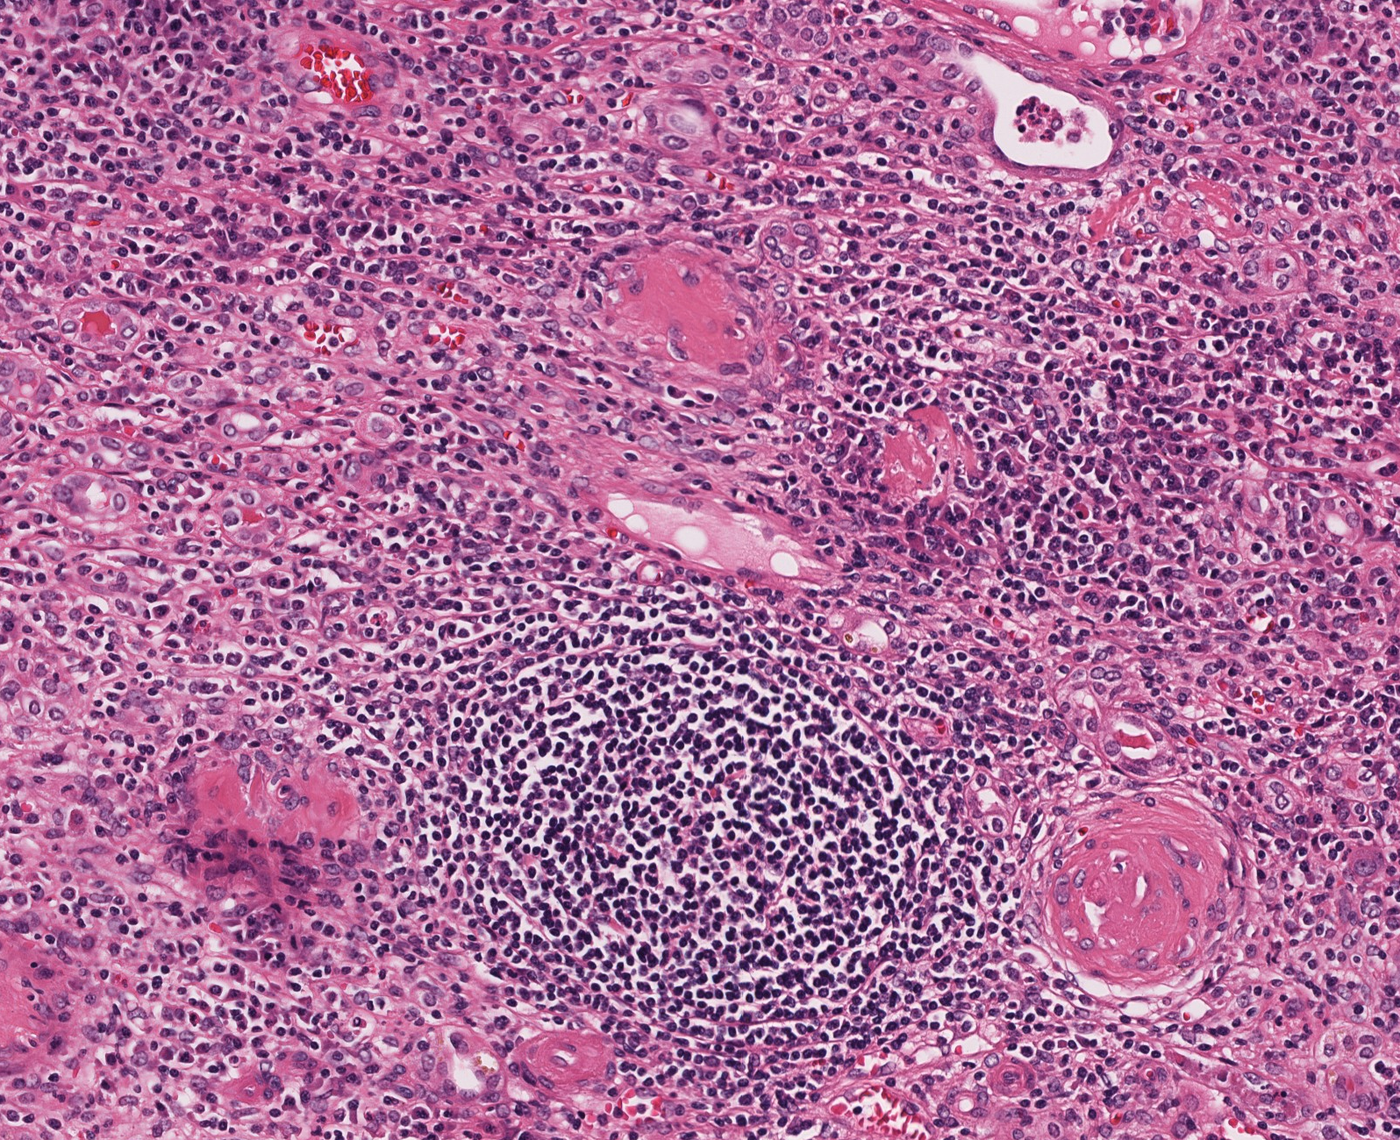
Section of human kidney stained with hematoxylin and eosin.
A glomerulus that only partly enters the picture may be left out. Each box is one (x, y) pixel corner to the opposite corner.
One sclerosed glomerulus.
Sclerosed:
- (1019, 785) to (1243, 1020)